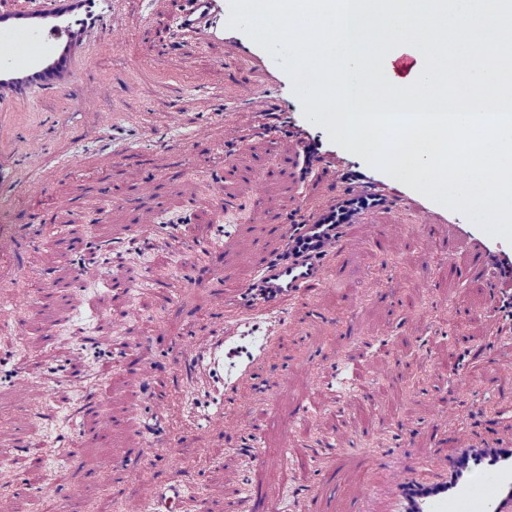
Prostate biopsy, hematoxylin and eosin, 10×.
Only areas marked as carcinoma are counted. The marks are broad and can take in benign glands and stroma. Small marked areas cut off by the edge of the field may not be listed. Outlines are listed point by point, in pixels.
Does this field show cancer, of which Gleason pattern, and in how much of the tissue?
Benign prostatic tissue; no carcinoma.